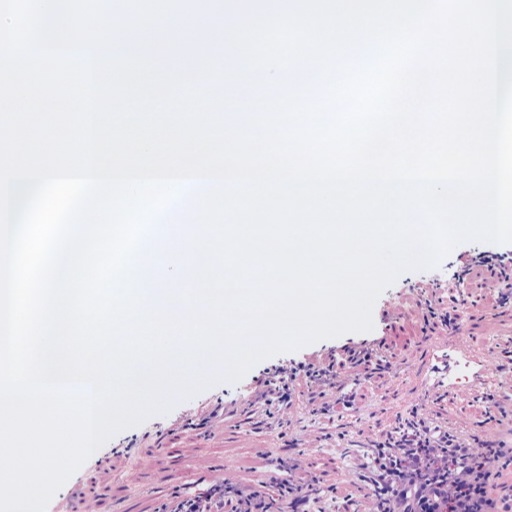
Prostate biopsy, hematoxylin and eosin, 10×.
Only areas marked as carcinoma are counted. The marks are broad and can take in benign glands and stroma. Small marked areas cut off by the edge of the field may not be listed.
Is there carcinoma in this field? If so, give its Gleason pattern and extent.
Yes: adenocarcinoma of the prostate, Gleason pattern 5.
Pattern 5 in about 20% of the tissue.